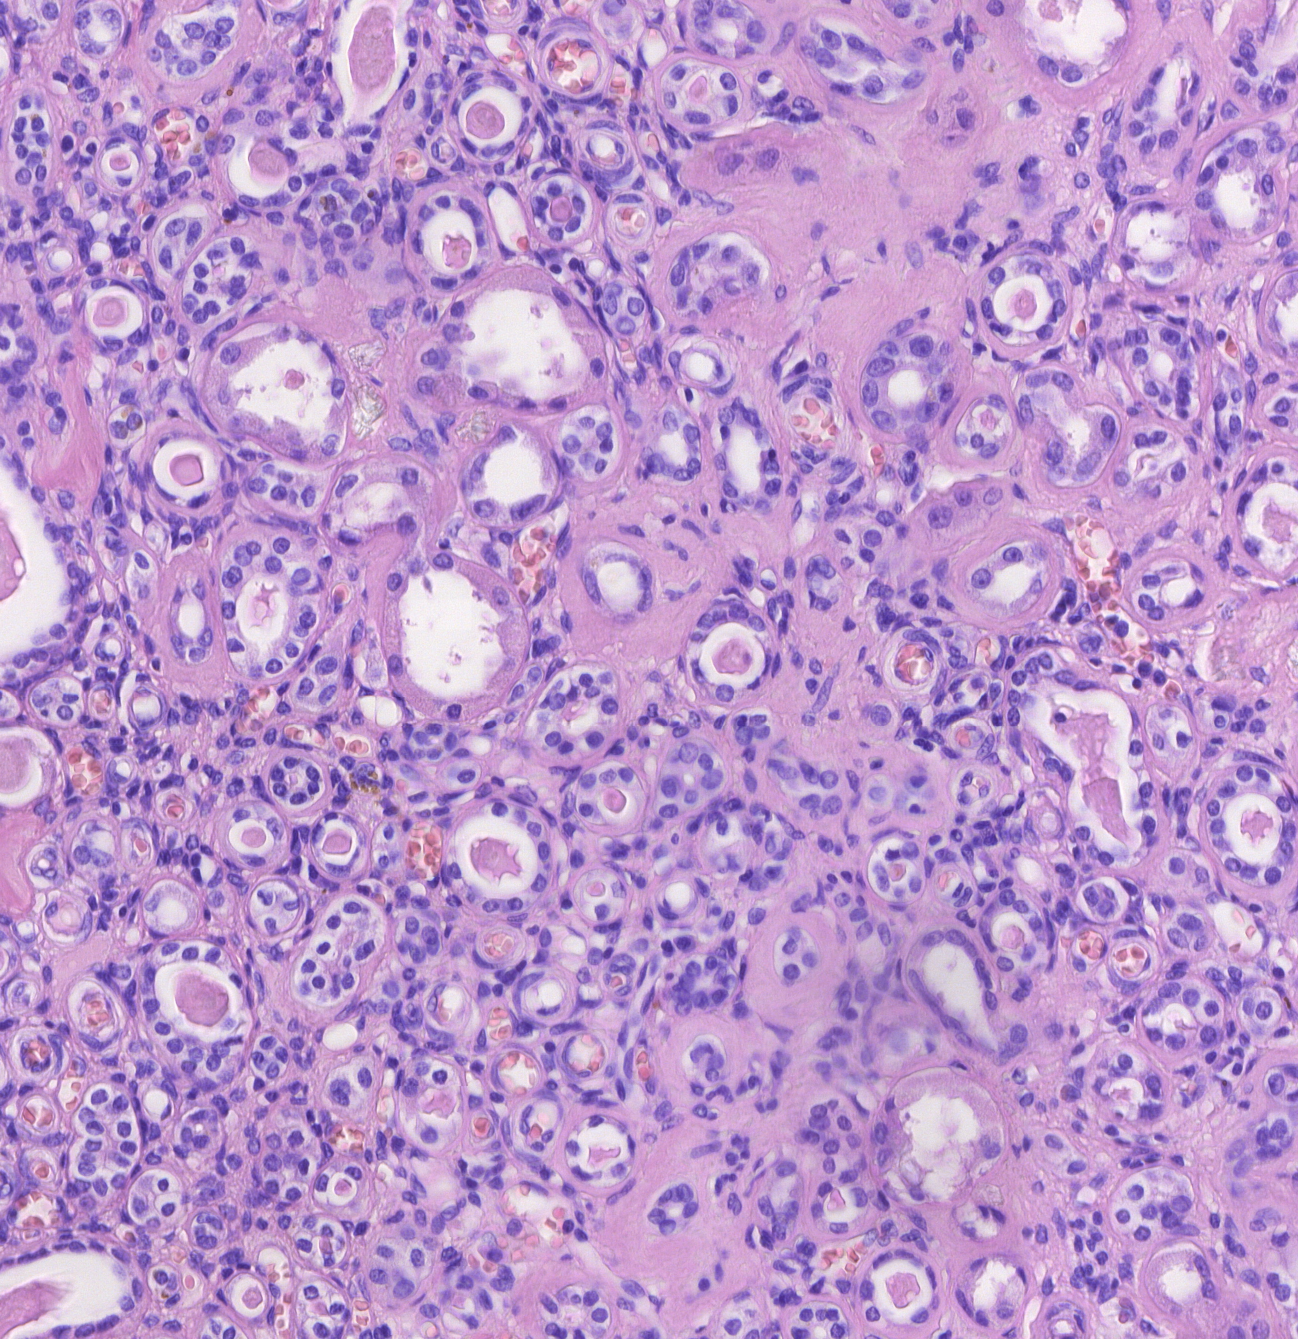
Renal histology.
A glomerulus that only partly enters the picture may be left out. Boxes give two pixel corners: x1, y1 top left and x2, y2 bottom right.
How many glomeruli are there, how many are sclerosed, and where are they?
This field holds no glomerulus.